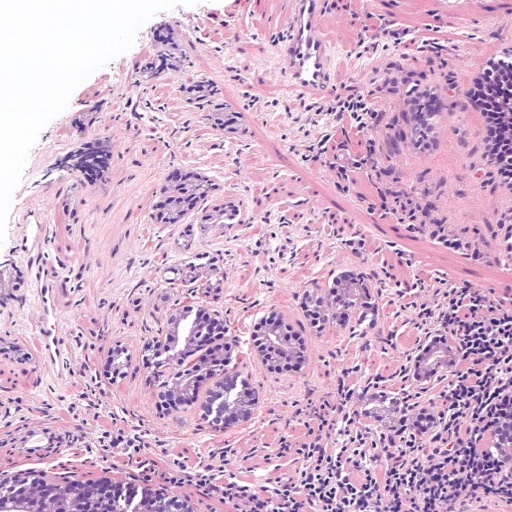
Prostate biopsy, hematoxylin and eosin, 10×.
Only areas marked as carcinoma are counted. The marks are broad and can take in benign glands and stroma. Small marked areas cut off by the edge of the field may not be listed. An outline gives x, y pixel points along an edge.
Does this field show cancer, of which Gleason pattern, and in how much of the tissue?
Yes: adenocarcinoma of the prostate, Gleason pattern 3.
Pattern 3 in about 10% of the tissue.
Pattern 3:
380,287 369,274 340,267 294,288 290,304 256,306 237,327 206,300 182,298 158,317 139,352 119,340 104,348 97,384 109,400 139,397 152,429 192,437 236,429 255,415 265,386 303,369 323,339 374,323 382,311